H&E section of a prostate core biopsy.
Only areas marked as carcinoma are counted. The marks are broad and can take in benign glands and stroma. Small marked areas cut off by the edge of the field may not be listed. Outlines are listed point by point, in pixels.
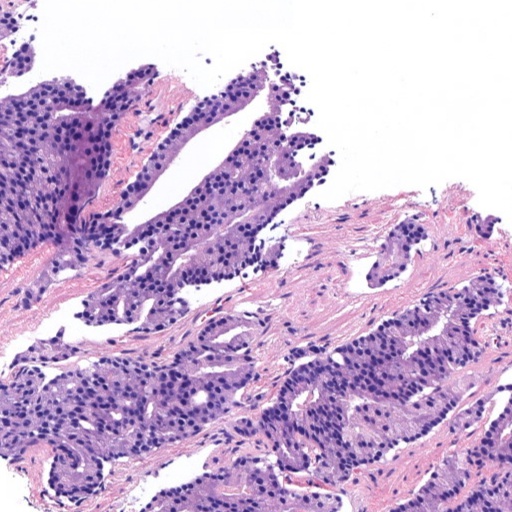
Adenocarcinoma of the prostate, Gleason pattern 4 in about 40% of the tissue.
Cribriform pattern: absent.
Pattern 4:
(508, 284) (462, 279) (343, 347) (296, 351) (270, 403) (244, 418) (272, 329) (251, 310) (210, 316) (162, 360) (100, 356) (54, 378) (14, 360) (0, 372) (0, 460) (53, 448) (49, 498) (76, 509) (206, 434) (224, 450) (215, 466) (121, 511) (511, 511) (511, 385) (472, 400) (488, 349) (473, 322) (508, 307)